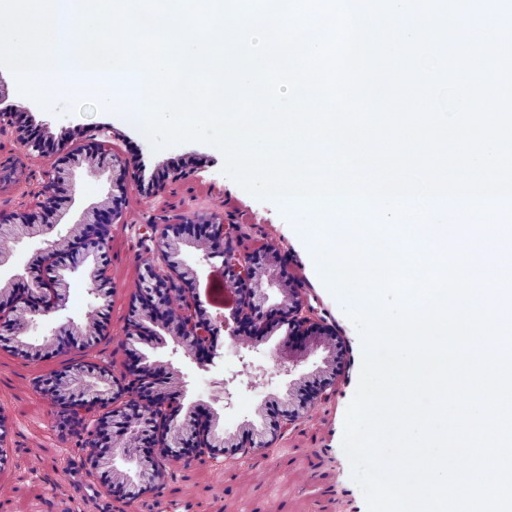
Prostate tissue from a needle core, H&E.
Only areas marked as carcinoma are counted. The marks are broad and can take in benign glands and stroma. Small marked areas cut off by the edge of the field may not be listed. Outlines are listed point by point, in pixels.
No carcinoma. Benign prostate.